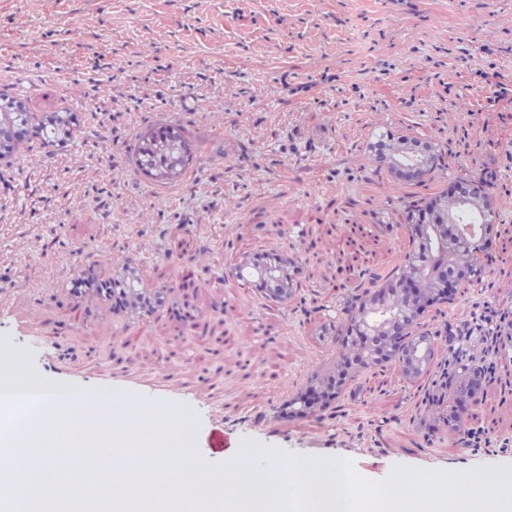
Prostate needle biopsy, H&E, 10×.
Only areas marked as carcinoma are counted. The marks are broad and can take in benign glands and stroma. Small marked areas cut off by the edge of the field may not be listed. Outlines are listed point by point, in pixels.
Adenocarcinoma, Gleason pattern 4 in about 20% of the tissue.
No cribriform glands.
Pattern 4:
(35, 70) (0, 77) (0, 231) (25, 248) (9, 221) (11, 194) (23, 174) (76, 126) (88, 106) (88, 91) (82, 84)
(54, 267) (62, 275) (64, 297) (90, 316) (152, 314) (150, 291) (158, 278) (167, 277) (167, 272) (154, 272) (149, 277) (129, 277) (101, 270)
(511, 170) (443, 178) (410, 216) (398, 259) (373, 278) (357, 277) (333, 248) (308, 239) (272, 241) (179, 272) (277, 309) (300, 333) (299, 362) (262, 409) (259, 429) (317, 416) (407, 350) (466, 292) (488, 284) (511, 292)